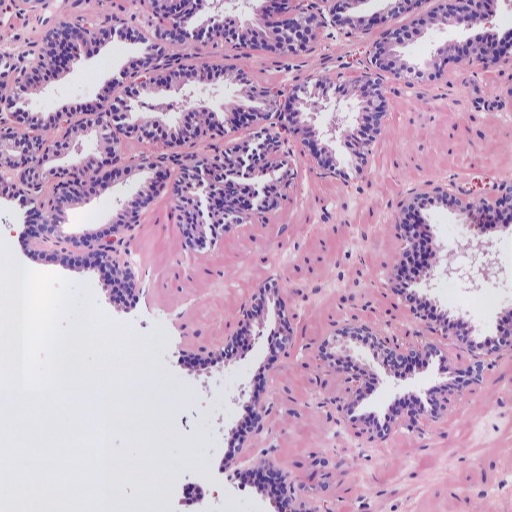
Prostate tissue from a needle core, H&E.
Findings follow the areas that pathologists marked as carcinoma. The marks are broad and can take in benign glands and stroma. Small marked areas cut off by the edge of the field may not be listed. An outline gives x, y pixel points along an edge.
No carcinoma. Benign prostate.